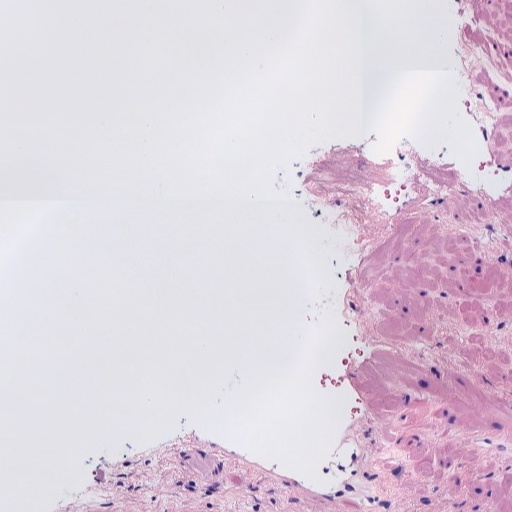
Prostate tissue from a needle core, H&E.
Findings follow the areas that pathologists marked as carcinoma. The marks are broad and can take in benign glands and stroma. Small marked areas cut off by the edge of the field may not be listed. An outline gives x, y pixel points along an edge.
Benign prostatic tissue; no carcinoma.